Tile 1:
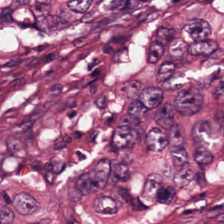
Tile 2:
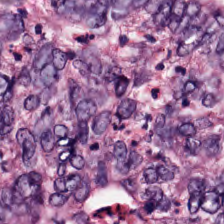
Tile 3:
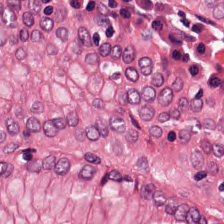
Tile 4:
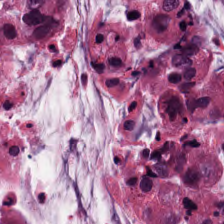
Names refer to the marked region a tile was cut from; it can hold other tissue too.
Stomach tissue of gastric cancer patients, hematoxylin and eosin.
Tile 1: tumor epithelium.
Tile 2: tumor epithelium.
Tile 3: normal gastric mucosa.
Tile 4: tumor epithelium.